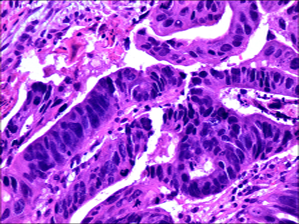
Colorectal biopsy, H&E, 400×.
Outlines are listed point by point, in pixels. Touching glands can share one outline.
Tumor:
(183, 72) (163, 64) (152, 65) (144, 71) (130, 67) (119, 69) (101, 78) (68, 120) (57, 122) (18, 152) (17, 148) (29, 131) (59, 114) (75, 98) (79, 87) (68, 77) (57, 85) (51, 81) (34, 83) (20, 109) (0, 132) (0, 163) (7, 160) (7, 166) (0, 169) (0, 223) (21, 223) (26, 198) (31, 194) (29, 184) (33, 179) (45, 178) (46, 169) (64, 158) (72, 157) (80, 149) (82, 139) (97, 131) (108, 112) (108, 99) (112, 96) (114, 82) (136, 102) (154, 99) (173, 84) (179, 84) (184, 77)
(150, 121) (142, 118) (127, 124) (126, 134) (128, 143) (126, 145) (120, 145) (119, 149) (108, 161) (96, 168) (86, 184) (82, 182) (76, 184) (72, 196) (59, 199) (56, 203) (55, 211) (61, 211) (66, 216) (87, 202) (109, 184) (125, 177) (134, 163) (135, 156) (137, 154) (140, 155) (146, 148) (148, 137) (152, 133)
(298, 77) (252, 68) (192, 72) (187, 98) (163, 115) (187, 127) (178, 171) (169, 163) (148, 166) (144, 184) (118, 190) (81, 223) (172, 223) (158, 203) (179, 193) (217, 193) (246, 158) (266, 159) (297, 144)
(136, 47) (173, 63) (221, 54) (257, 26) (255, 0) (167, 0) (157, 21) (137, 33)
(298, 3) (287, 9) (279, 20) (281, 29) (278, 32) (269, 31) (265, 44) (266, 54) (292, 68) (298, 68)
This is colorectal adenocarcinoma.